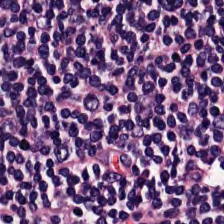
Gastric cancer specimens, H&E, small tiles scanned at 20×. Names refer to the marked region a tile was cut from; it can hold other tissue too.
Tissue type: lymphocyte aggregate.